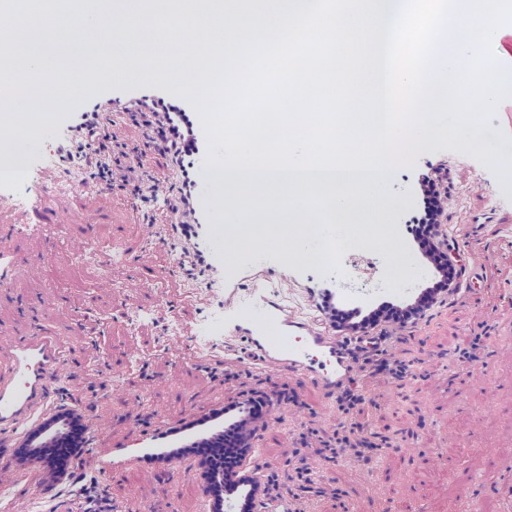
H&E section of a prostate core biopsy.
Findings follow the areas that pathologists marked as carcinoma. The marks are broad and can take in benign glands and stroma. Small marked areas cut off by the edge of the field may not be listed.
Benign prostatic tissue; no carcinoma.